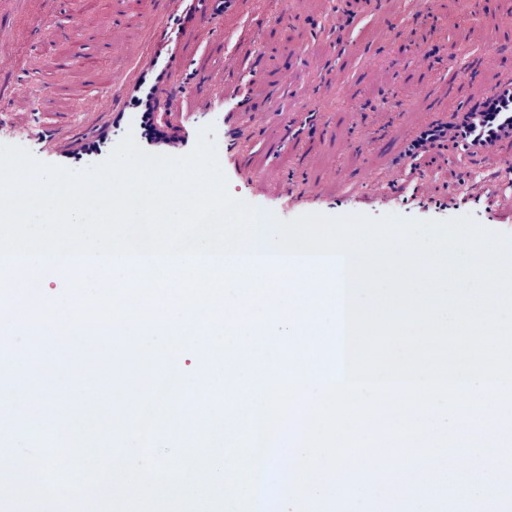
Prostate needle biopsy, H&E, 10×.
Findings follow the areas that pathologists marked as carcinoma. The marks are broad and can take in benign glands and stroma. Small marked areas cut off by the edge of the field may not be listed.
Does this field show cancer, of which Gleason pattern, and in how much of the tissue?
Benign prostatic tissue; no carcinoma.